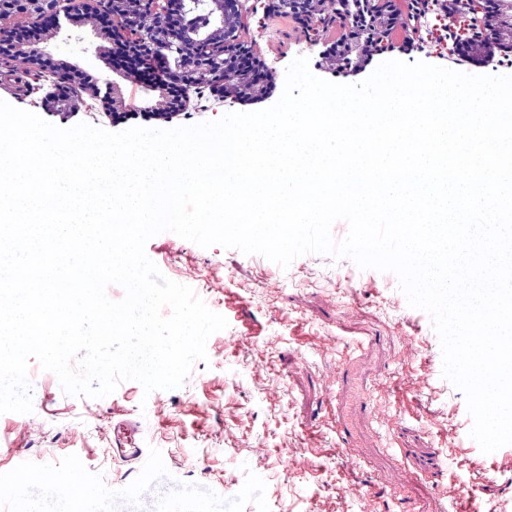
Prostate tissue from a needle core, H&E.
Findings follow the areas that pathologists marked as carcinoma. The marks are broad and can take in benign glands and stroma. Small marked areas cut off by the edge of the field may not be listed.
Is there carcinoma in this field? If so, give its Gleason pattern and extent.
Yes: adenocarcinoma, Gleason pattern 4.
Pattern 4 in under 5% of the tissue.
No cribriform glands.